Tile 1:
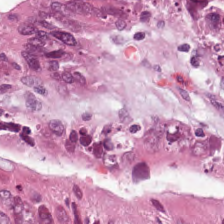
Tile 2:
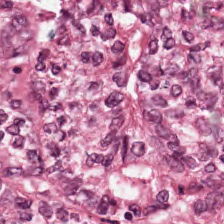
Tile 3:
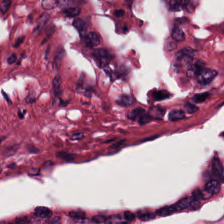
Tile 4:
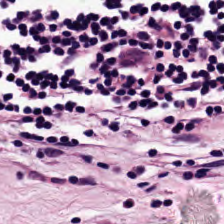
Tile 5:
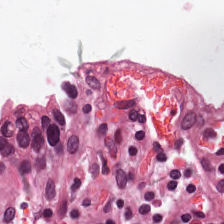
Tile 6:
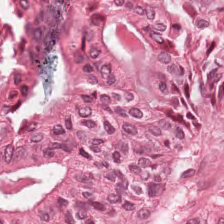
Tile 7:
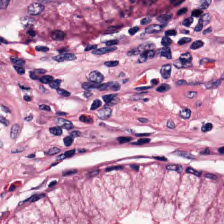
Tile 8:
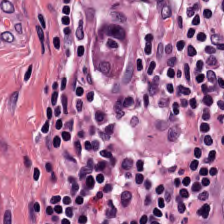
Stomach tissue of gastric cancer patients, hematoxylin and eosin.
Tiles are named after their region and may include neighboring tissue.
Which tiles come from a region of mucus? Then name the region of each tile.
None of them.
Tile 1: tumor epithelium.
Tile 2: tumor epithelium.
Tile 3: tumor epithelium.
Tile 4: lymphocyte aggregate.
Tile 5: normal mucosa.
Tile 6: tumor epithelium.
Tile 7: normal mucosa.
Tile 8: lymphocyte aggregate.